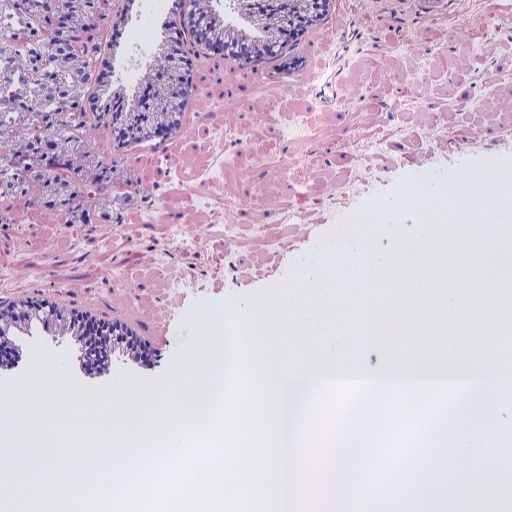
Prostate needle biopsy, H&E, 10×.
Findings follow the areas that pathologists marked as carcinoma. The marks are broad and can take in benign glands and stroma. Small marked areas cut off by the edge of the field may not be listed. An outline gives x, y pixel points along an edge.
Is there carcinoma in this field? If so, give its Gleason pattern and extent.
Yes: adenocarcinoma of the prostate, Gleason pattern 5.
Pattern 5 in about 20% of the tissue.
Pattern 5:
0,0 0,204 37,210 61,235 120,229 153,197 132,167 103,158 83,136 114,0